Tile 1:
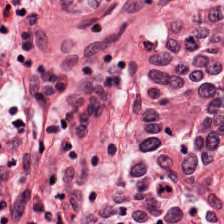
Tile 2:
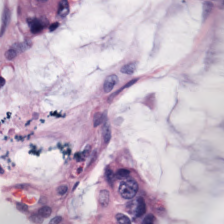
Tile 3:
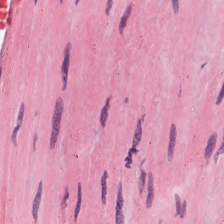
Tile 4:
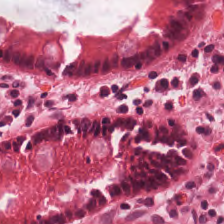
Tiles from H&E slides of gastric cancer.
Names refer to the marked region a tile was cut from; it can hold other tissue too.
Tile 1: tumor epithelium.
Tile 2: mucus.
Tile 3: muscle.
Tile 4: normal mucosa.